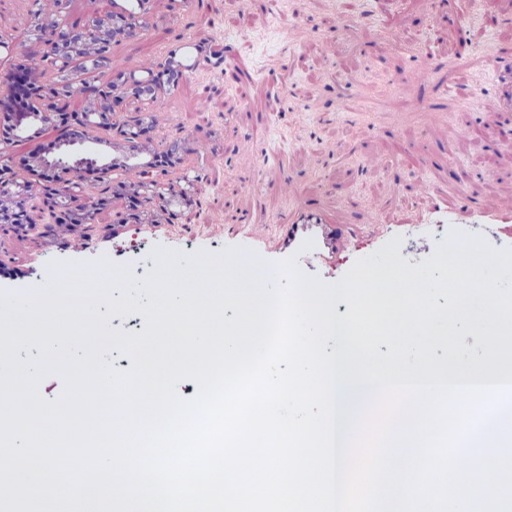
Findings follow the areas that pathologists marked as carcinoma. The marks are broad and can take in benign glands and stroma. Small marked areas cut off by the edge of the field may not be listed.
Prostate biopsy, hematoxylin and eosin, 10×.
Adenocarcinoma of the prostate, Gleason pattern 4 in about 40% of the tissue.